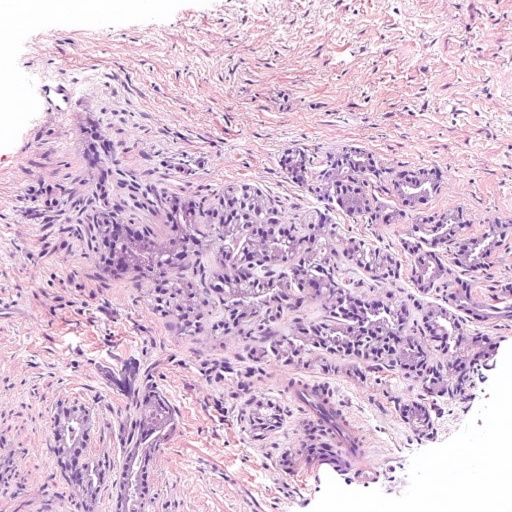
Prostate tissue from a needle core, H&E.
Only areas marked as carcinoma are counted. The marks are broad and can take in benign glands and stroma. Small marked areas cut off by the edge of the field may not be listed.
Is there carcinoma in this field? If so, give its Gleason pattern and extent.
Yes: prostatic adenocarcinoma, Gleason pattern 4.
Pattern 4 in about 70% of the tissue.
Cribriform pattern: absent.